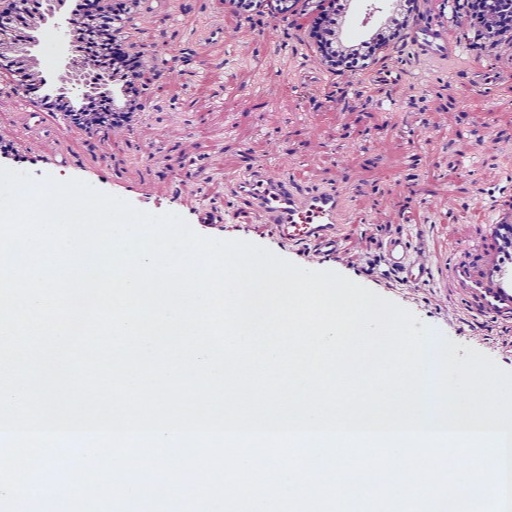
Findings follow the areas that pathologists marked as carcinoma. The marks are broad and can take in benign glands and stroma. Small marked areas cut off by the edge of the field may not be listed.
H&E section of a prostate core biopsy.
No carcinoma. Benign prostate.